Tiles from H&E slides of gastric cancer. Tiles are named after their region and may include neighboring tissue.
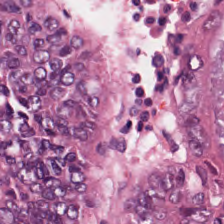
Tissue type: tumor epithelium.